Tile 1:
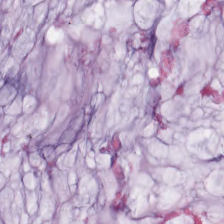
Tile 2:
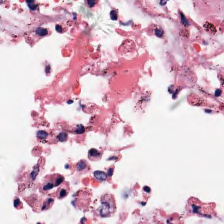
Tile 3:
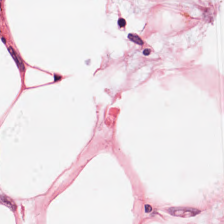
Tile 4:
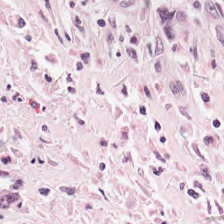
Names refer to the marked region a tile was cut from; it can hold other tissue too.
Tiles from H&E slides of gastric cancer.
Tile 1: mucus.
Tile 2: debris.
Tile 3: adipose tissue.
Tile 4: stroma.